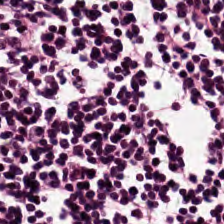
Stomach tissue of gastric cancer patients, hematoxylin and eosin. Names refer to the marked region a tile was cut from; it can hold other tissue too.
Lymphocyte aggregate.
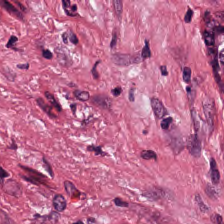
Stroma.
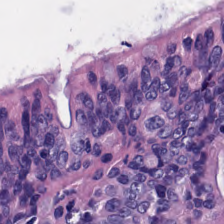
Tumor epithelium.
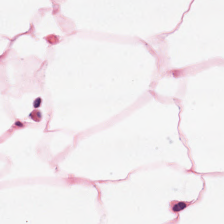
Adipose tissue.